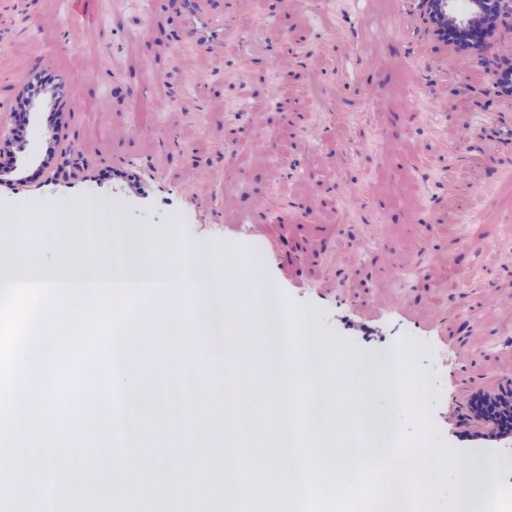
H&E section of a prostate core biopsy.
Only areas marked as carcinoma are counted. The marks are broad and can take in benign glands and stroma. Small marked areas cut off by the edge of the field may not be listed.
Benign prostatic tissue; no carcinoma.